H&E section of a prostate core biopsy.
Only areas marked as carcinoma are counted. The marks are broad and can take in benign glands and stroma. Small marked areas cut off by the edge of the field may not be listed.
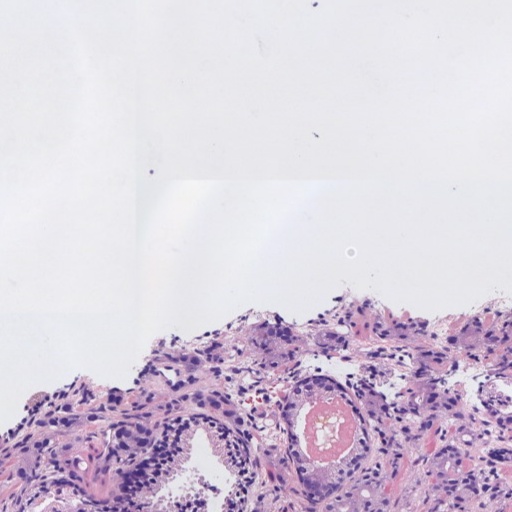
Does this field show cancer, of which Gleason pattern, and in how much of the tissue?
Yes: prostatic adenocarcinoma, Gleason pattern 4.
Pattern 4 in about 55% of the tissue.
No cribriform glands.